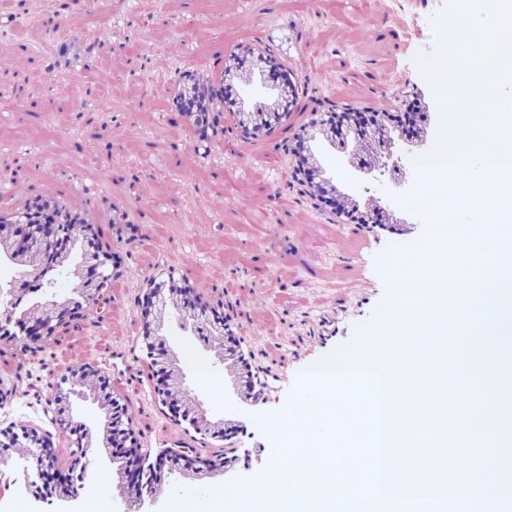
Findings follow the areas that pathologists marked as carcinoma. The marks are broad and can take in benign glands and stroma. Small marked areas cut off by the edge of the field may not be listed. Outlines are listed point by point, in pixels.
Prostate biopsy, hematoxylin and eosin, 10×.
Benign prostatic tissue; no carcinoma.